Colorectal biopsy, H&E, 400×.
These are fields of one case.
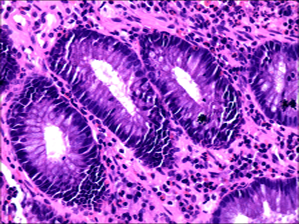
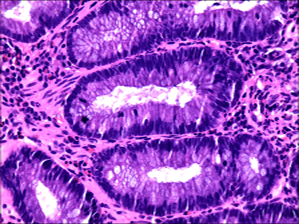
The findings are those of low-grade intraepithelial neoplasia.